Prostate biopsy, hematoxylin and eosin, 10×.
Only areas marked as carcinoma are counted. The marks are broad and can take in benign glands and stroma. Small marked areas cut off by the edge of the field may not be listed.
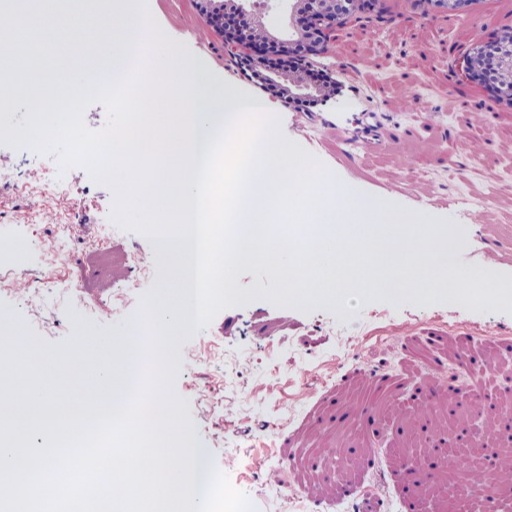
Benign prostatic tissue; no carcinoma.